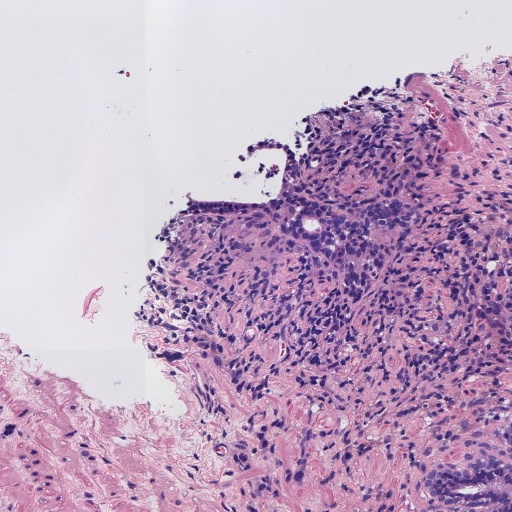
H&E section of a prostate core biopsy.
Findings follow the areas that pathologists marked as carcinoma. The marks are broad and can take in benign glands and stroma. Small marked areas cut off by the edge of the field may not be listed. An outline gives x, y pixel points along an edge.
Benign prostatic tissue; no carcinoma.